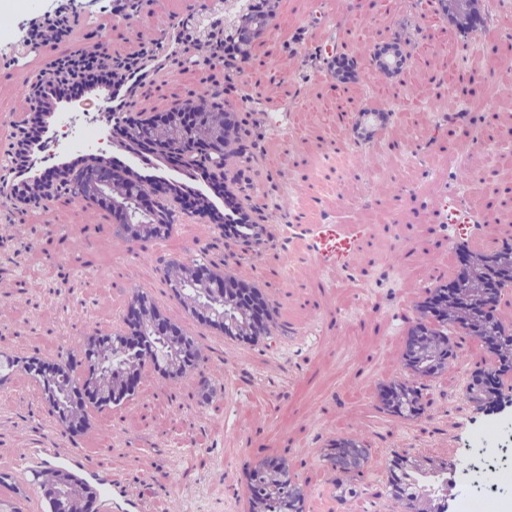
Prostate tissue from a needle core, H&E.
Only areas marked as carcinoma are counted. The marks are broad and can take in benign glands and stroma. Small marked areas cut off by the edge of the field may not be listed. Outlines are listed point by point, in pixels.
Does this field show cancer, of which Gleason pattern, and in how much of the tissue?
Yes: adenocarcinoma, Gleason pattern 3.
Pattern 3 in about 30% of the tissue.
Pattern 3:
249,291 201,263 166,265 111,291 99,322 39,365 0,351 0,372 26,390 42,437 16,464 37,511 136,511 116,471 114,431 225,355 261,355 265,322
230,455 225,505 230,511 320,511 320,490 308,453 284,429 272,426
483,213 445,237 440,265 426,287 421,309 398,327 396,366 384,367 369,384 372,409 388,430 334,419 317,443 319,461 343,486 343,511 451,510 457,455 429,441 424,432 433,422 431,393 453,365 462,384 467,429 480,418 511,412 511,216
488,0 426,0 431,10 431,17 443,29 443,37 440,38 436,52 421,71 417,88 404,116 392,116 388,107 403,79 414,66 414,59 403,44 403,38 384,40 372,47 372,81 362,90 339,121 336,130 336,142 339,147 374,154 376,147 394,126 425,133 511,133 511,124 497,119 472,119 444,123 424,120 424,114 429,107 429,102 433,100 433,95 442,84 448,81 465,45 480,26 490,7